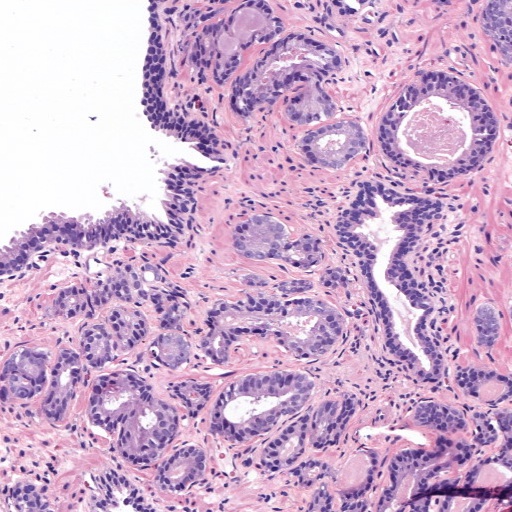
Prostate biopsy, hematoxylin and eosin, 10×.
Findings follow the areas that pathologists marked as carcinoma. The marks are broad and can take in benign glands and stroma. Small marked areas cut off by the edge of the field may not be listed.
Diagnosis: adenocarcinoma of the prostate
Gleason pattern 3: about 20% of the tissue
Gleason pattern 4: about 10% of the tissue